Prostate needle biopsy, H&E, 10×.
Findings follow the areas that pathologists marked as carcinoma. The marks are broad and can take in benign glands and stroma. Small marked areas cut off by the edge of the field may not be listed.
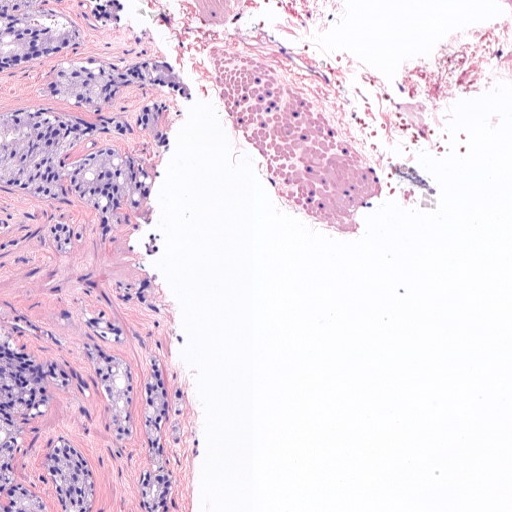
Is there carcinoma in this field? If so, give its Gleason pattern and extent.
Yes: adenocarcinoma, Gleason pattern 4.
Pattern 4 in about 30% of the tissue.
There is a cribriform component.